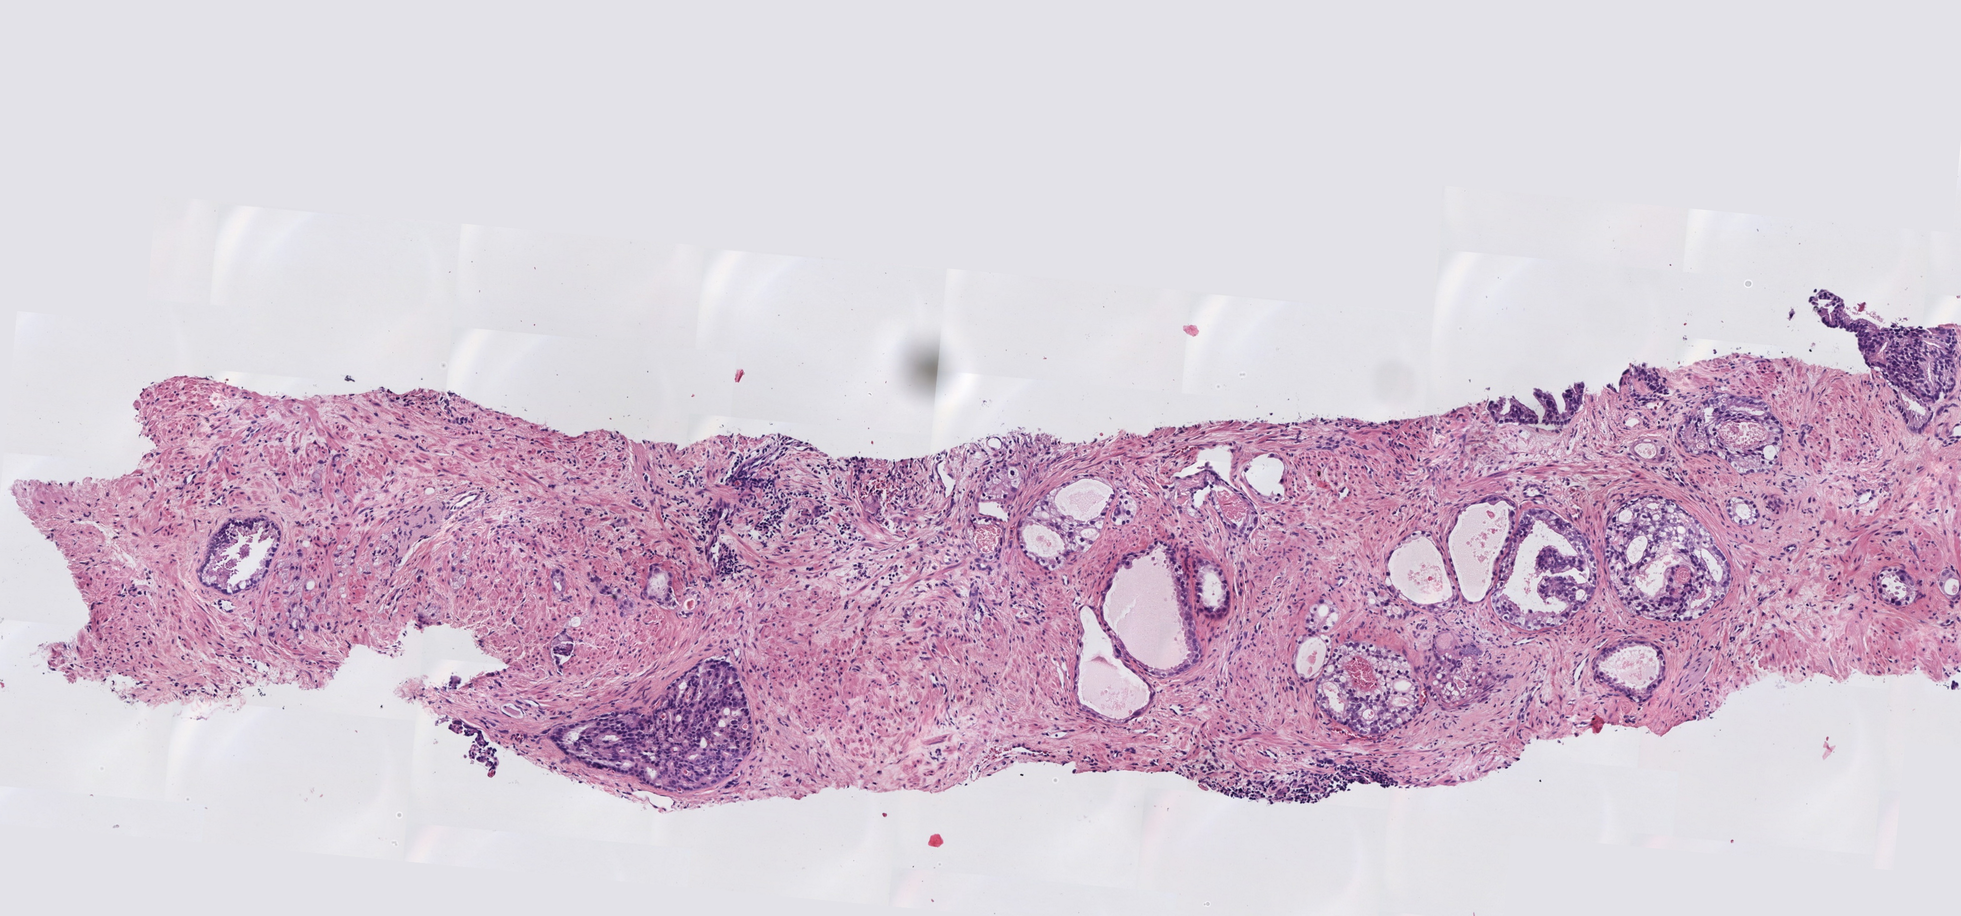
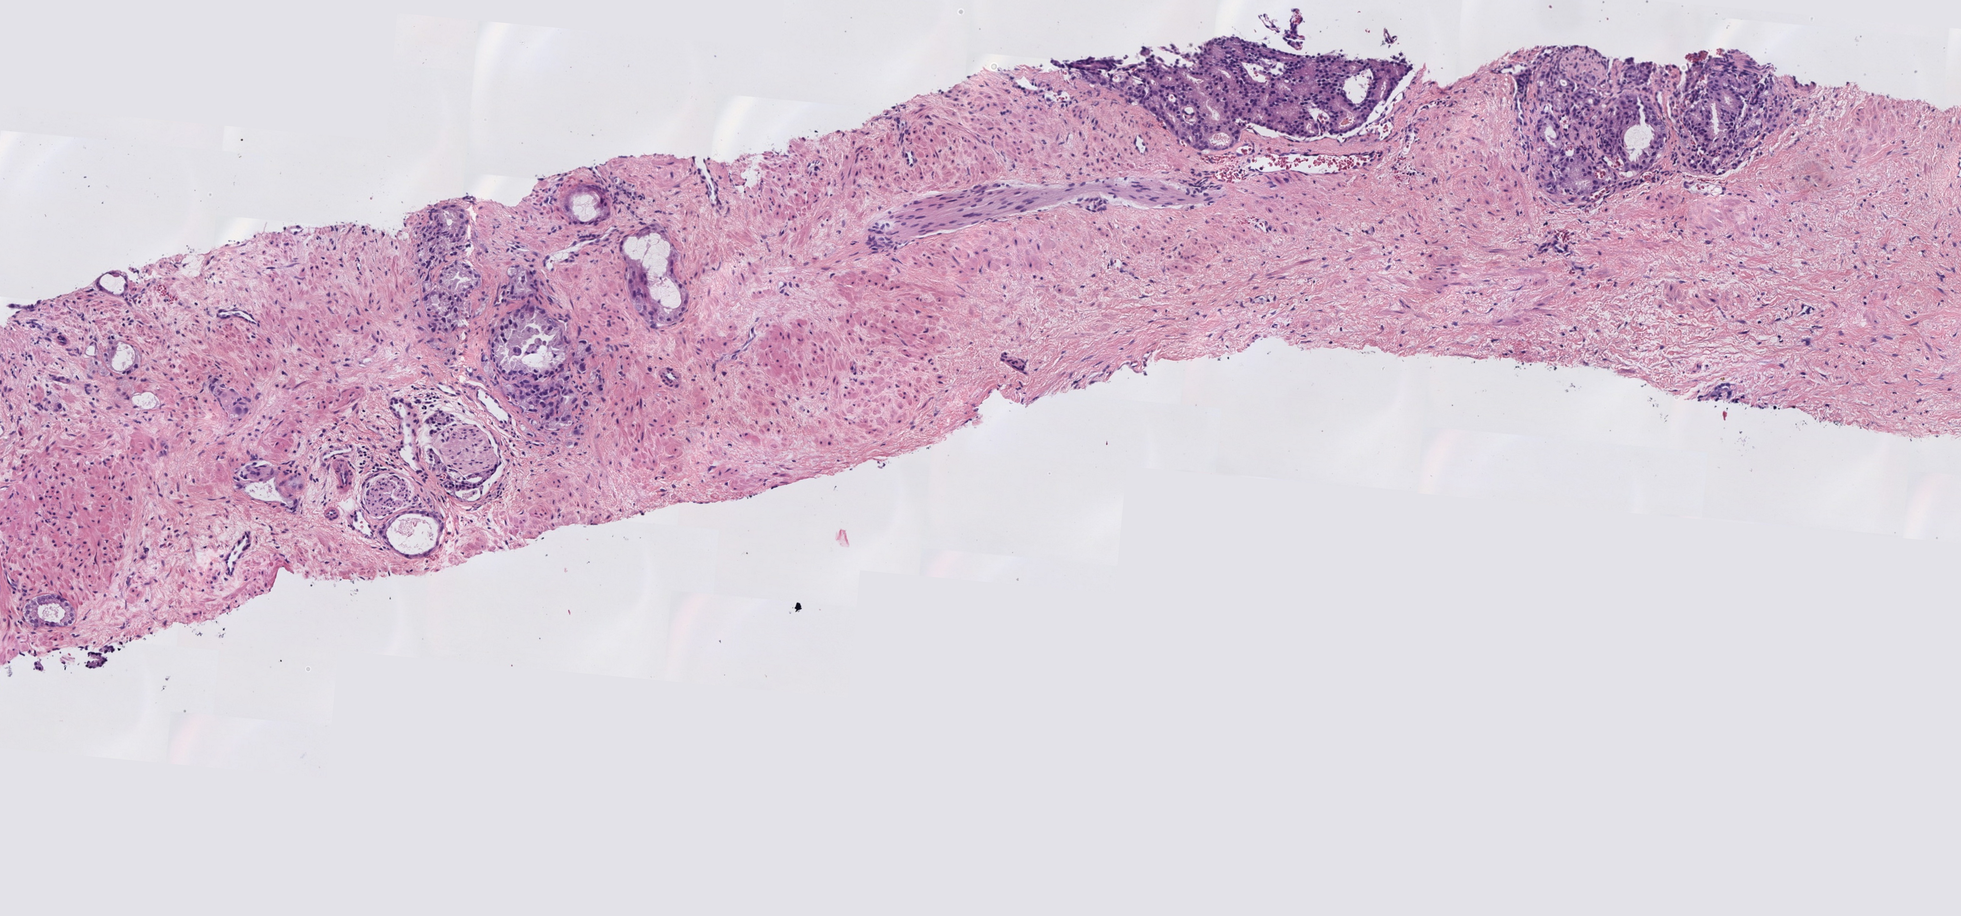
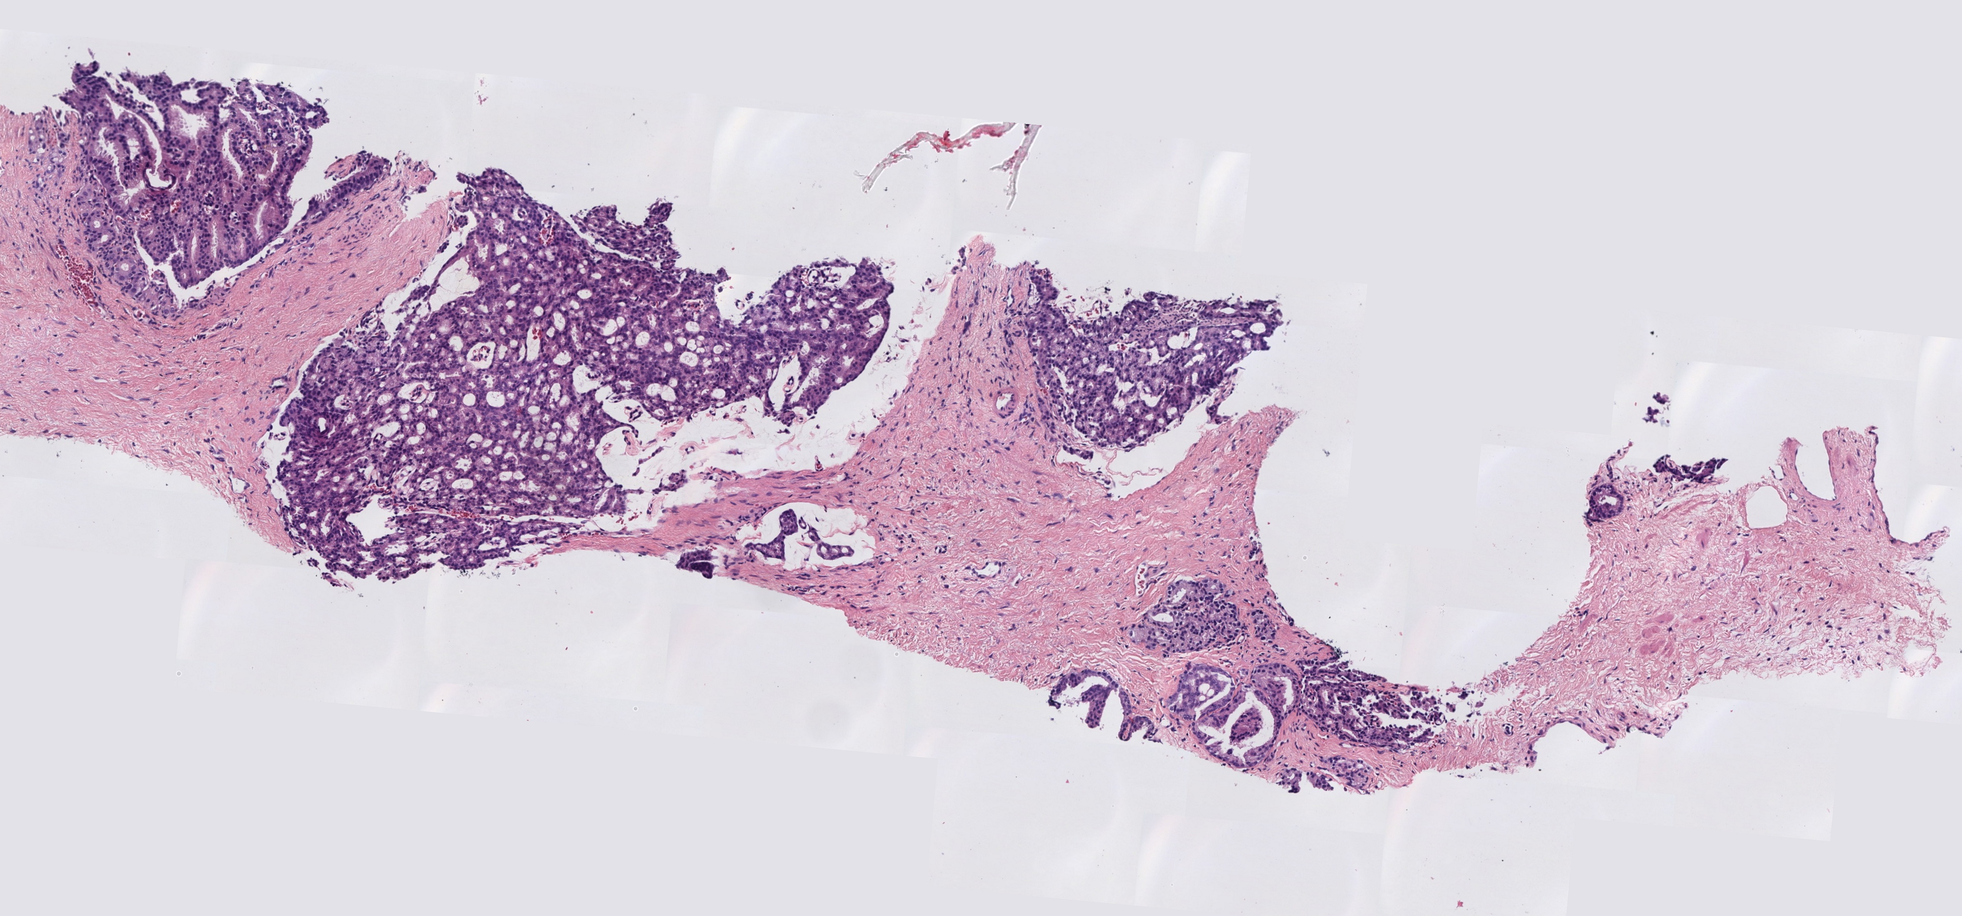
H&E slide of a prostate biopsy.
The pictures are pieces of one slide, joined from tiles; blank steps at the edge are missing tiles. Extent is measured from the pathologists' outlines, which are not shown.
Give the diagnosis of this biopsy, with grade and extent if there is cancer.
Adenocarcinoma, Gleason score 4+5=9, grade group 5.
Carcinoma involves about 25% of the tissue.
Cribriform pattern 4 is present.